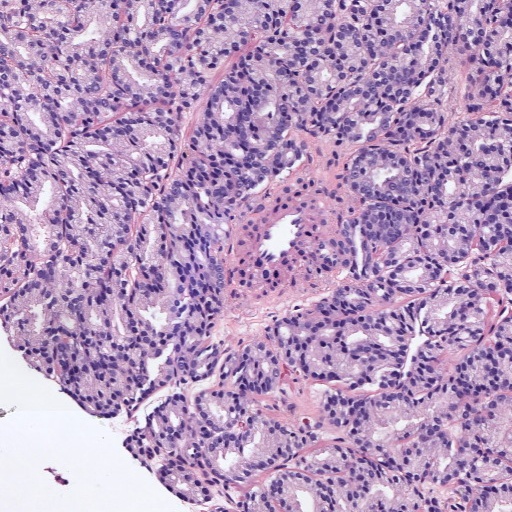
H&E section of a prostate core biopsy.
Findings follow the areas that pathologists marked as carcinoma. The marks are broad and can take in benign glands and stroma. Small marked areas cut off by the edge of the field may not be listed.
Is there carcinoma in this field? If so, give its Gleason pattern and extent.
Yes: adenocarcinoma of the prostate, Gleason pattern 4.
Pattern 4 in nearly all of the tissue.